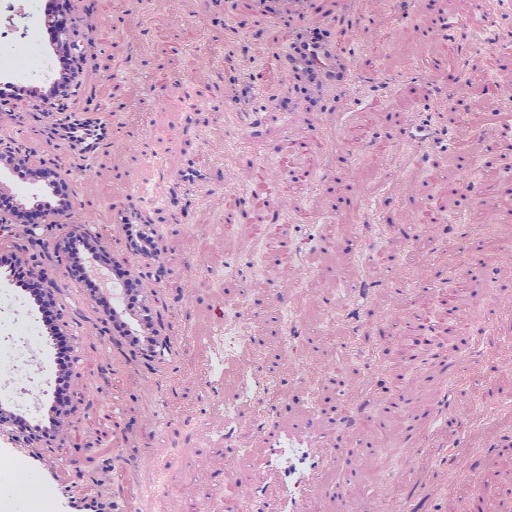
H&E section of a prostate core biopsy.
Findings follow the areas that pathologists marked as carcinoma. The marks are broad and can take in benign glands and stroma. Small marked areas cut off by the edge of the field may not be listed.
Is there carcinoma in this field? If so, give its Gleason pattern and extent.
No carcinoma. Benign prostate.